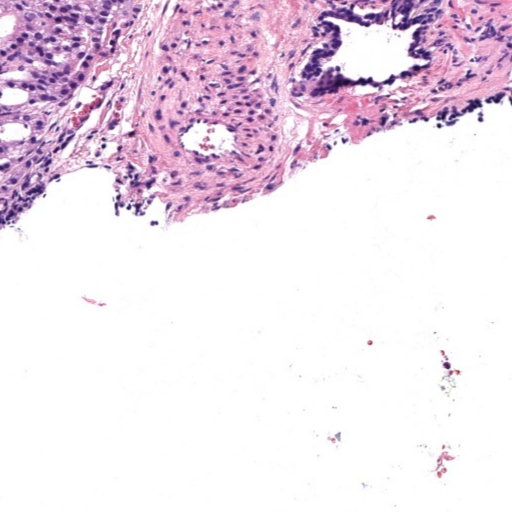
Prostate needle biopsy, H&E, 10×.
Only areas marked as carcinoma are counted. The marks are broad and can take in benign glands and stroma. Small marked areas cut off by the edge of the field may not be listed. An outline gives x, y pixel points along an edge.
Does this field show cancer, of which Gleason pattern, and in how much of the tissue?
Yes: adenocarcinoma of the prostate, Gleason pattern 4.
Pattern 4 in about 15% of the tissue.
No cribriform glands.
Pattern 4:
(126, 0) (0, 0) (0, 21) (8, 22) (0, 31) (0, 173) (63, 117) (102, 59)